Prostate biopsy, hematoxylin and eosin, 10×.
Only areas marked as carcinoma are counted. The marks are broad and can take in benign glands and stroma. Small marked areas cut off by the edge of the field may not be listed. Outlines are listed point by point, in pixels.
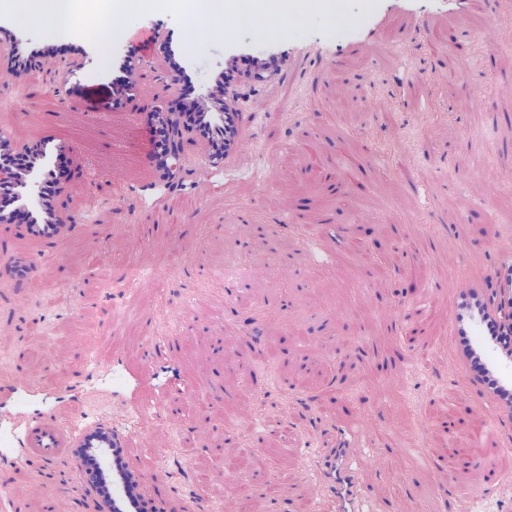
No carcinoma. Benign prostate.